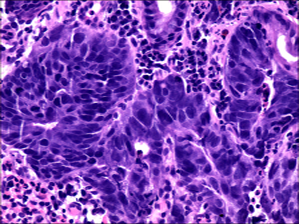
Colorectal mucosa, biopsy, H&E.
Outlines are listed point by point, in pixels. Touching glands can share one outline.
Tumor:
4,78 0,138 41,178 77,169 111,223 245,223 256,186 275,223 298,223 298,0 73,0
6,11 11,11 20,19 29,19 52,0 6,0
This is adenocarcinoma.